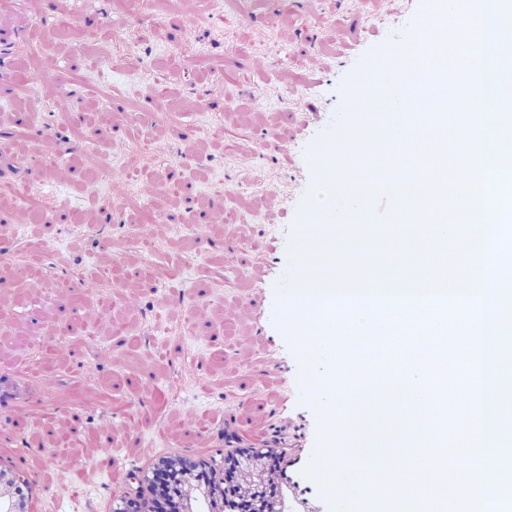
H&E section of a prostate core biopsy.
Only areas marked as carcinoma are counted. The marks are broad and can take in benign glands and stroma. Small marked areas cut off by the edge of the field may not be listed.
No carcinoma. Benign prostate.